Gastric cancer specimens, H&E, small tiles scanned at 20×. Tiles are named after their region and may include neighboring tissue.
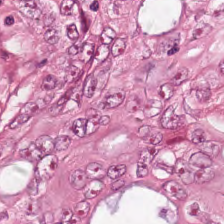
Tissue type: tumor epithelium.